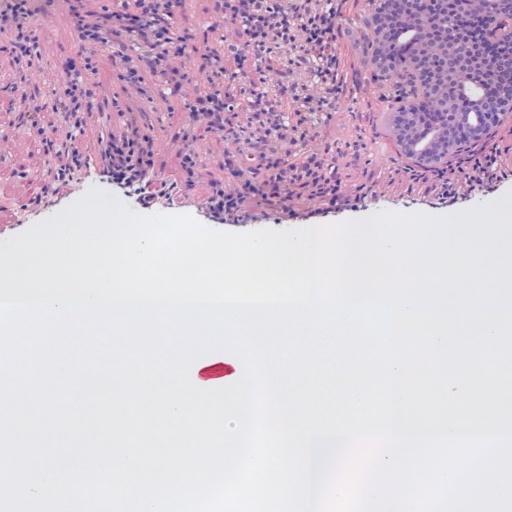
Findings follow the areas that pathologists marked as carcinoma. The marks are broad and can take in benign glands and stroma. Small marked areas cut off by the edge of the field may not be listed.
Prostate biopsy, hematoxylin and eosin, 10×.
Benign prostatic tissue; no carcinoma.